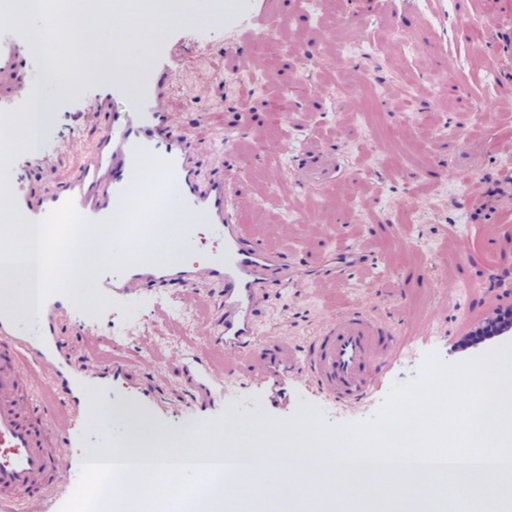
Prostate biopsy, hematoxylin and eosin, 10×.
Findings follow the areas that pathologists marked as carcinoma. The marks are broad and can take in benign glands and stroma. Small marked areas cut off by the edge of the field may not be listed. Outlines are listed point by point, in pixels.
Benign prostatic tissue; no carcinoma.